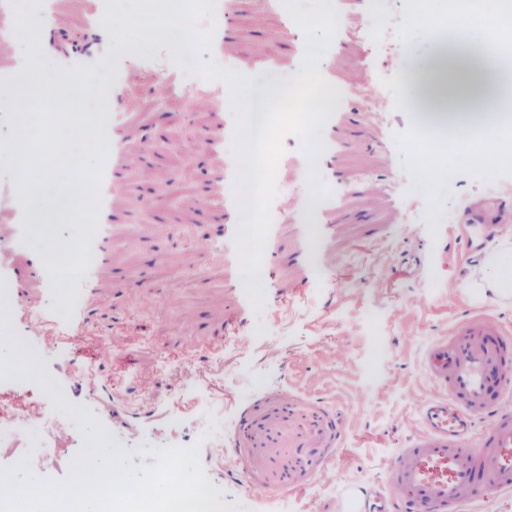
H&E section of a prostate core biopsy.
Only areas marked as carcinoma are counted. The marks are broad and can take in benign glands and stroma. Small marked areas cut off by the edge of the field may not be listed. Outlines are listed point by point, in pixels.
Benign prostatic tissue; no carcinoma.